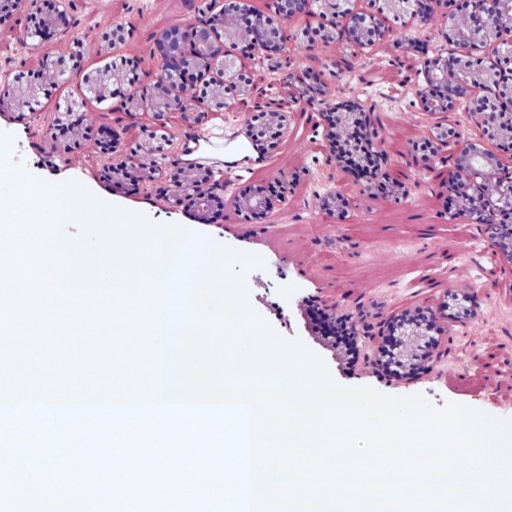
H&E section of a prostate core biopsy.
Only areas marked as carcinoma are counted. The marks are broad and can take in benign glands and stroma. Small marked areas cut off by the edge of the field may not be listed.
Prostatic adenocarcinoma, Gleason pattern 4 in about 75% of the tissue.